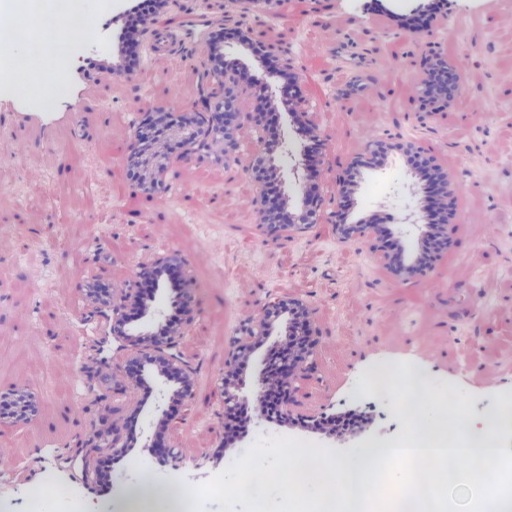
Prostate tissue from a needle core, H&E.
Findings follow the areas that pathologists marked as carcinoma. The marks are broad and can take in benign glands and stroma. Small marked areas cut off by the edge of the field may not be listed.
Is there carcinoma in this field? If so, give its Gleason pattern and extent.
No carcinoma. Benign prostate.